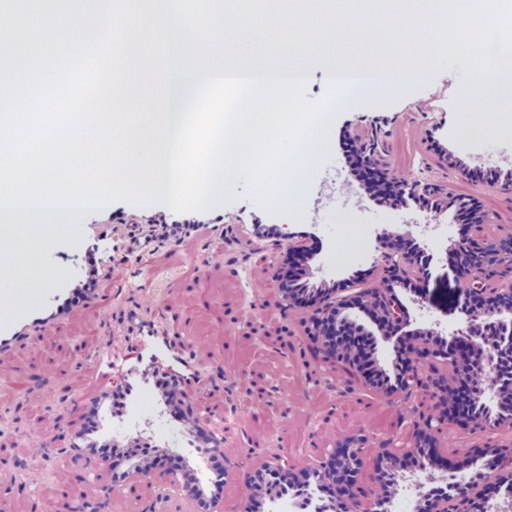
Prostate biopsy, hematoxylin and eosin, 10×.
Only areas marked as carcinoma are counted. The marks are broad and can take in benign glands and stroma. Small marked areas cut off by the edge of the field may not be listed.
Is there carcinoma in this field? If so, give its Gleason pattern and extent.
Benign prostatic tissue; no carcinoma.